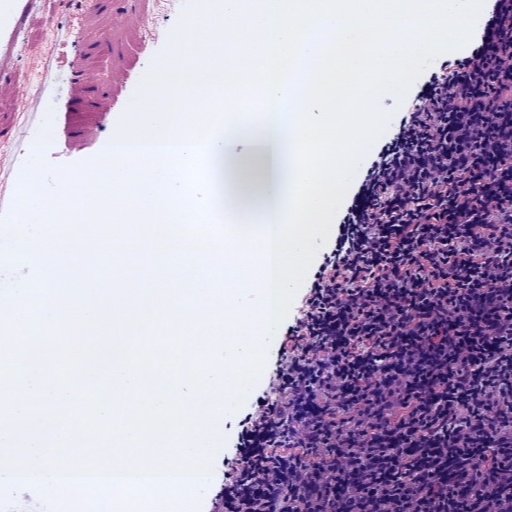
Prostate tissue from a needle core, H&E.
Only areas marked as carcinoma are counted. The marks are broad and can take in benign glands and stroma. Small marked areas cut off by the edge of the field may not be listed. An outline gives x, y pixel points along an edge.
Prostatic adenocarcinoma, Gleason pattern 5 in about 65% of the tissue.
Pattern 5:
(511, 225) (398, 263) (354, 295) (315, 349) (241, 511) (511, 511)
(511, 21) (481, 67) (415, 130) (386, 181) (381, 209) (397, 215) (383, 227) (429, 230) (511, 205)